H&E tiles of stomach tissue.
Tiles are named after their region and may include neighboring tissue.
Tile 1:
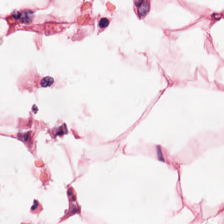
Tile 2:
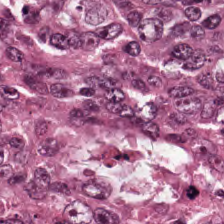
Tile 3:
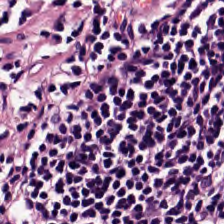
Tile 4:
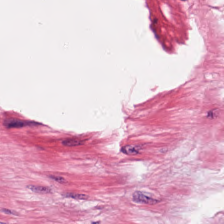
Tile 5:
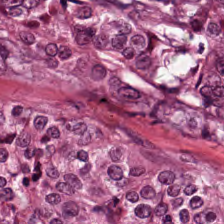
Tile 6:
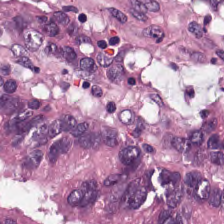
Tile 1: adipose tissue.
Tile 2: tumor epithelium.
Tile 3: lymphocyte aggregate.
Tile 4: muscle.
Tile 5: tumor epithelium.
Tile 6: tumor epithelium.